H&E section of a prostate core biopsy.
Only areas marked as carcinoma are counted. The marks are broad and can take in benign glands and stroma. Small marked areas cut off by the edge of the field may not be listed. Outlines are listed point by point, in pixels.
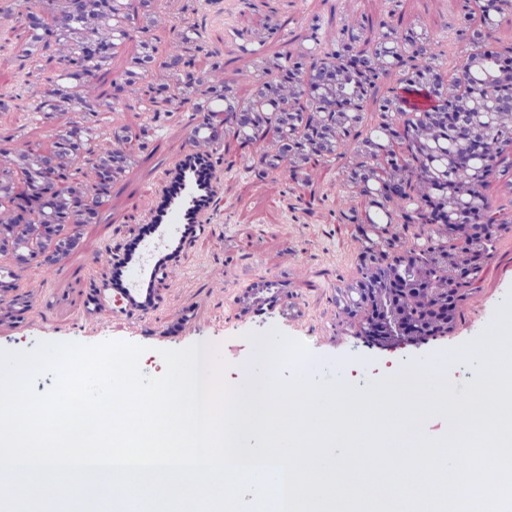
Diagnosis: prostatic adenocarcinoma
Gleason pattern 4: about 80% of the tissue
Pattern 4:
0,0 15,67 37,76 0,100 0,342 126,206 161,141 286,187 355,250 343,266 194,285 154,320 163,339 226,302 300,324 335,309 378,351 411,350 462,320 511,236 511,0